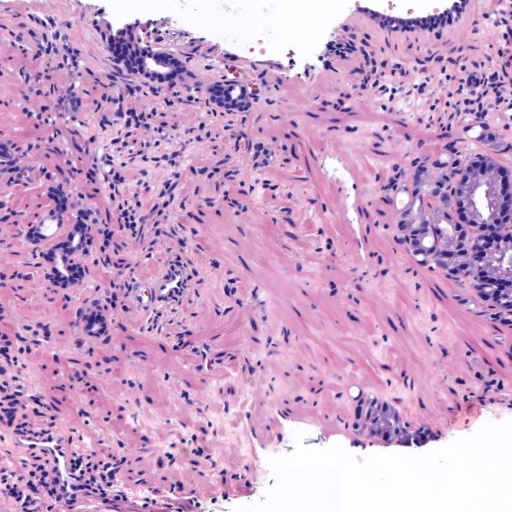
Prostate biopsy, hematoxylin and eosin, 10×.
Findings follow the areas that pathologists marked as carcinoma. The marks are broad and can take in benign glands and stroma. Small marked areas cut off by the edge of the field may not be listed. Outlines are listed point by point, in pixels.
Diagnosis: adenocarcinoma of the prostate
Gleason pattern 4: about 5% of the tissue
Pattern 4:
465,123 475,152 466,161 448,152 418,161 393,198 393,241 425,271 449,271 452,296 466,313 511,328 511,141 490,123